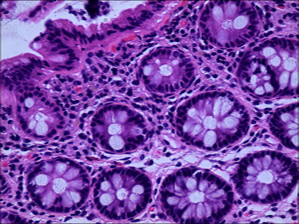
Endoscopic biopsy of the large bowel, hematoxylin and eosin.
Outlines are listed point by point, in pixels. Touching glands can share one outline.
Glands:
169,1 146,0 144,5 124,10 110,23 87,27 75,26 66,19 48,21 46,29 31,43 38,55 24,53 0,61 0,117 12,124 20,135 31,140 52,141 64,120 58,99 60,92 48,89 44,81 56,74 71,75 88,70 91,56 110,57 123,42 136,35 155,35 152,27
36,162 27,177 32,204 54,212 78,209 87,198 89,187 87,174 79,163 65,157
91,120 95,142 108,153 128,153 143,144 148,135 143,118 122,105 106,103
133,167 117,167 99,175 94,201 98,209 109,218 133,216 151,200 149,179
174,45 158,47 143,59 143,67 140,69 139,75 143,77 148,90 167,96 171,95 176,88 187,87 193,81 194,76 192,66 188,62 188,55
165,178 160,187 161,200 176,223 224,223 232,191 221,178 193,166 176,169
250,121 228,91 192,96 176,108 176,129 182,141 204,149 217,150 247,131
199,26 203,39 209,39 219,47 231,48 242,45 256,33 255,25 259,18 251,0 207,0
236,163 231,178 244,200 271,203 283,199 298,183 298,167 279,152 255,151
298,38 267,38 244,52 236,72 242,89 254,97 297,97
294,102 276,110 270,120 270,129 285,146 298,149 298,102
Findings: bland colorectal crypts without dysplasia.